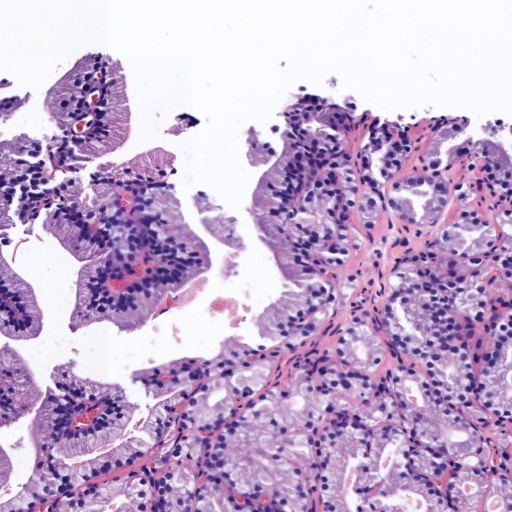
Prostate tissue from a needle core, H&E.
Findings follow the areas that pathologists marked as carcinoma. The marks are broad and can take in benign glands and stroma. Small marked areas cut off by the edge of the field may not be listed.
Adenocarcinoma of the prostate, Gleason pattern 4 in about 45% of the tissue.